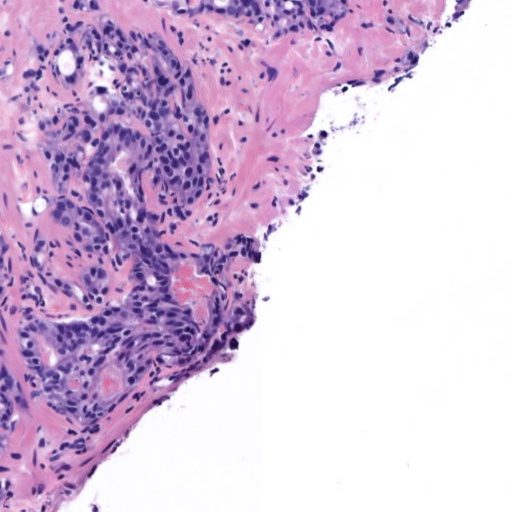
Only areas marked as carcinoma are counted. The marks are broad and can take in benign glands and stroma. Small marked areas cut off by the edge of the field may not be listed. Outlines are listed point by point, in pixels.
Prostate tissue from a needle core, H&E.
Adenocarcinoma, Gleason pattern 4 in about 65% of the tissue.
Pattern 4:
351,0 133,0 116,30 110,4 71,19 65,0 48,0 19,78 19,109 47,174 45,226 0,219 0,511 17,498 10,457 31,408 49,405 65,420 45,475 76,487 123,403 145,384 160,392 231,356 256,326 263,297 245,294 238,266 260,240 200,243 186,230 212,144 200,56 229,21 269,45 325,41